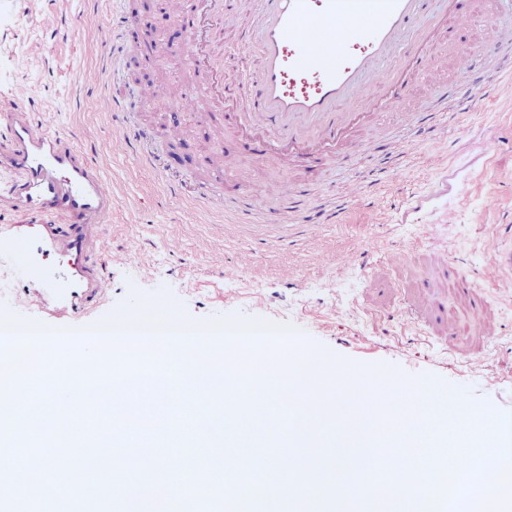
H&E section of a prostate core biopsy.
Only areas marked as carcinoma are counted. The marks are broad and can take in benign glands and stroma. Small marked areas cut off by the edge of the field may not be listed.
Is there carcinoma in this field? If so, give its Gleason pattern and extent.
Benign prostatic tissue; no carcinoma.